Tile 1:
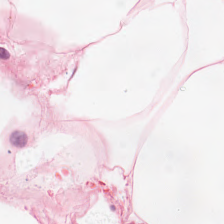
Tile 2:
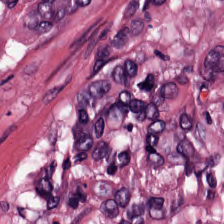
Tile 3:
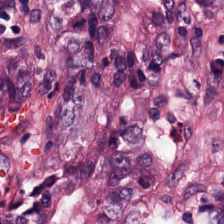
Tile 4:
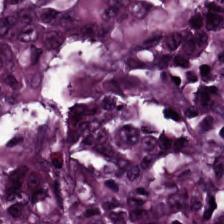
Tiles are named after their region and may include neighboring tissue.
H&E tiles of stomach tissue.
Tile 1: adipose tissue.
Tile 2: tumor epithelium.
Tile 3: tumor epithelium.
Tile 4: tumor epithelium.